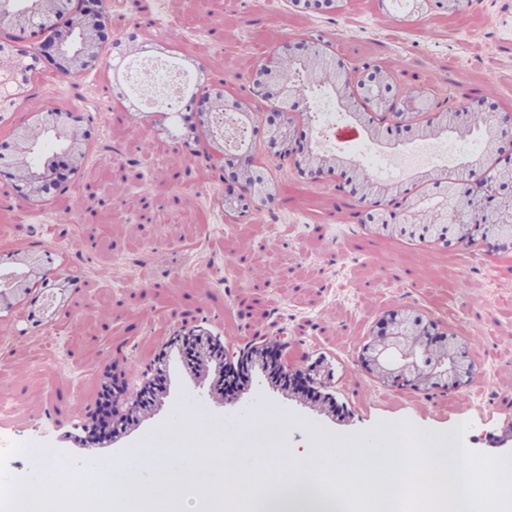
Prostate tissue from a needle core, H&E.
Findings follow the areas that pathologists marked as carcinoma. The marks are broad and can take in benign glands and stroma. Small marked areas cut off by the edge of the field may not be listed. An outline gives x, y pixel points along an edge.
Prostatic adenocarcinoma, Gleason pattern 3 in about 60% of the tissue.
Pattern 3:
(0, 0) (0, 186) (22, 224) (0, 246) (0, 373) (10, 328) (55, 332) (89, 296) (47, 208) (103, 116) (277, 242) (511, 261) (511, 0)
(364, 347) (371, 381) (395, 404) (413, 411) (449, 407) (479, 383) (511, 377) (511, 358) (472, 352) (443, 319) (414, 300) (387, 300)